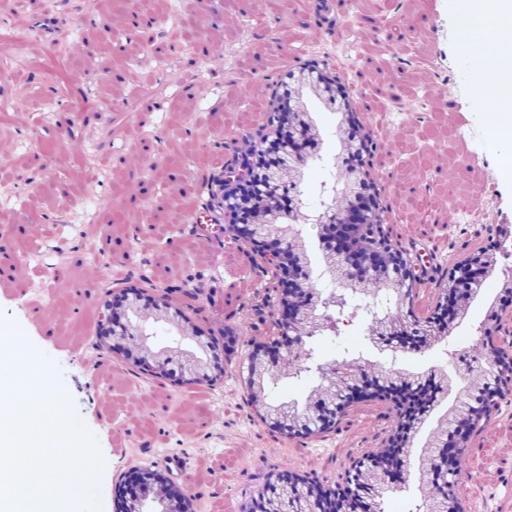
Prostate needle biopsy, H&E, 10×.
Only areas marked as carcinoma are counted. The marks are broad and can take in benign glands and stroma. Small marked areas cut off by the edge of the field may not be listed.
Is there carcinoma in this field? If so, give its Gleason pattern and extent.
Benign prostatic tissue; no carcinoma.